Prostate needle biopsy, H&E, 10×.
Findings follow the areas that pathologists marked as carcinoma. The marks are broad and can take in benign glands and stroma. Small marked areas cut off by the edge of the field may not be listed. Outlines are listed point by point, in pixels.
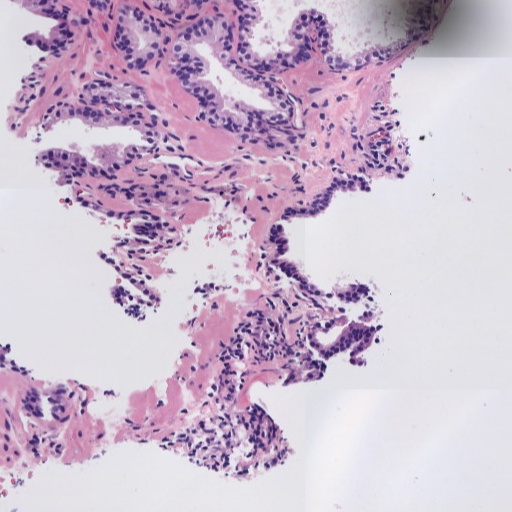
No carcinoma. Benign prostate.